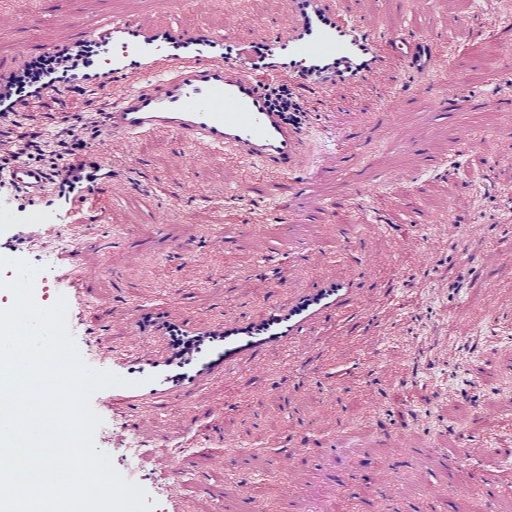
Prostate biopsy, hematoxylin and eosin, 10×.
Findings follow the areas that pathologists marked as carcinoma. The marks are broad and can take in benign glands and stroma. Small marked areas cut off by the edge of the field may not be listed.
Benign prostatic tissue; no carcinoma.